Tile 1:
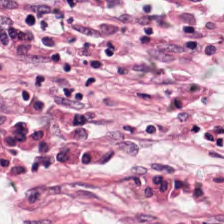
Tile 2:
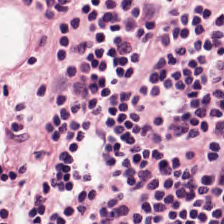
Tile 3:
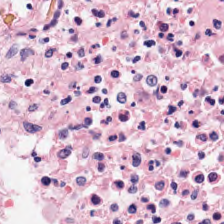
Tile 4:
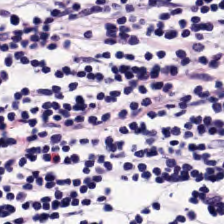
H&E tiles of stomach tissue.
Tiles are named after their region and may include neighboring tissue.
Tile 1: stroma.
Tile 2: lymphocyte aggregate.
Tile 3: debris.
Tile 4: lymphocyte aggregate.